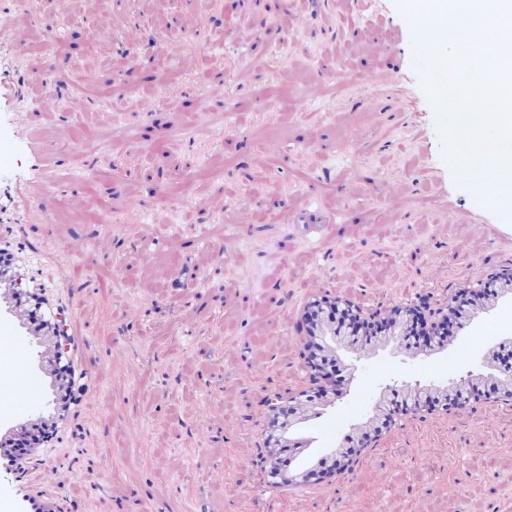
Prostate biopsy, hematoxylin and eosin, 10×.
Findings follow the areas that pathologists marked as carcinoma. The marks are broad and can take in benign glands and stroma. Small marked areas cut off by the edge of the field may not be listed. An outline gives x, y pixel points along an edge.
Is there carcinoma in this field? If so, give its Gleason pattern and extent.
No carcinoma. Benign prostate.